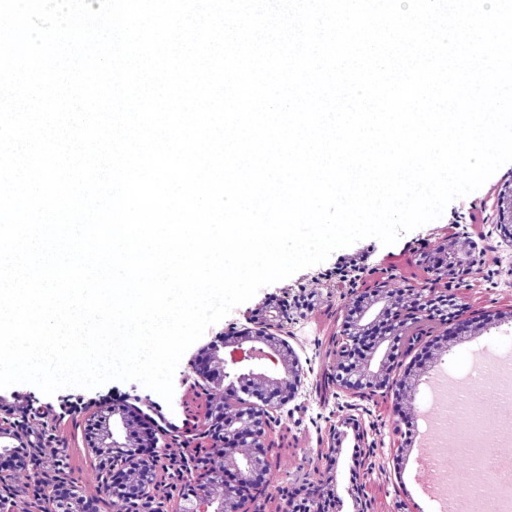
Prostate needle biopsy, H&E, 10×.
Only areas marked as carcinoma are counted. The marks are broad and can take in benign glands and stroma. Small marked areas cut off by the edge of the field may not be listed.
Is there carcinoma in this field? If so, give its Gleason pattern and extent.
Yes: prostatic adenocarcinoma, Gleason pattern 3.
Pattern 3 in under 5% of the tissue.